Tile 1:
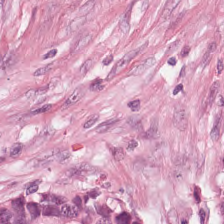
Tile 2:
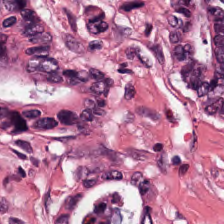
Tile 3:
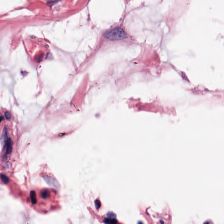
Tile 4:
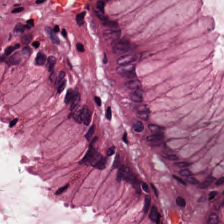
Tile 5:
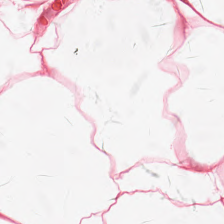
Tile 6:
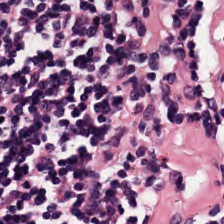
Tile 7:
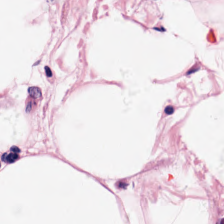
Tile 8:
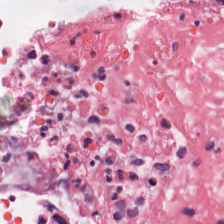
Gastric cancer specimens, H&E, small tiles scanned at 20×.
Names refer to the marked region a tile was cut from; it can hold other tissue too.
Tile 1: stroma.
Tile 2: tumor epithelium.
Tile 3: mucus.
Tile 4: normal mucosa.
Tile 5: adipose tissue.
Tile 6: lymphocyte aggregate.
Tile 7: adipose tissue.
Tile 8: debris.